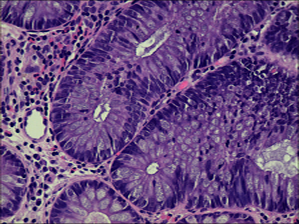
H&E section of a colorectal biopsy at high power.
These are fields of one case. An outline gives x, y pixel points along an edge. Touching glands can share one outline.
Glands in the picture above:
0,18 28,29 44,29 70,18 78,0 0,0
0,147 0,215 10,215 9,210 15,209 20,199 24,168 9,151
50,216 50,223 138,223 139,218 106,184 92,180 65,190
272,0 142,0 126,9 56,94 60,144 80,160 108,158 131,138 149,99 190,65 220,57
298,75 272,74 269,64 249,58 220,67 158,112 113,163 115,185 148,211 185,199 187,208 216,207 227,198 279,212 298,208
177,222 177,223 254,223 251,217 247,217 244,214 233,214 229,212 222,212 221,213 220,212 215,212 201,215 195,215 191,217 183,218
298,5 281,10 267,32 266,42 271,44 273,51 294,53 298,56
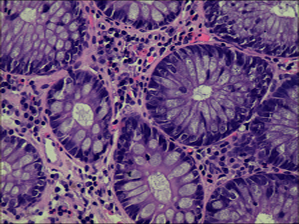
Glands in the picture above:
0,0 0,69 26,74 70,62 87,45 82,37 84,19 75,0
0,126 0,203 8,204 14,213 17,206 40,195 45,179 35,148 23,139 9,137
81,71 51,87 46,112 64,147 73,156 86,160 109,137 106,127 111,113 101,83 87,71
95,0 107,15 149,29 168,23 179,12 181,0
130,117 118,144 114,187 119,201 136,223 196,223 203,192 194,166 154,128 138,126
263,59 212,45 172,52 152,74 147,107 168,134 185,144 210,144 236,129 263,96 271,79
206,0 206,16 223,38 242,47 262,47 269,54 298,55 298,0
298,179 262,174 230,180 213,193 204,223 298,223
298,73 263,102 250,125 250,137 229,155 257,152 268,163 298,170
Impression: low-grade dysplasia (intraepithelial neoplasia).